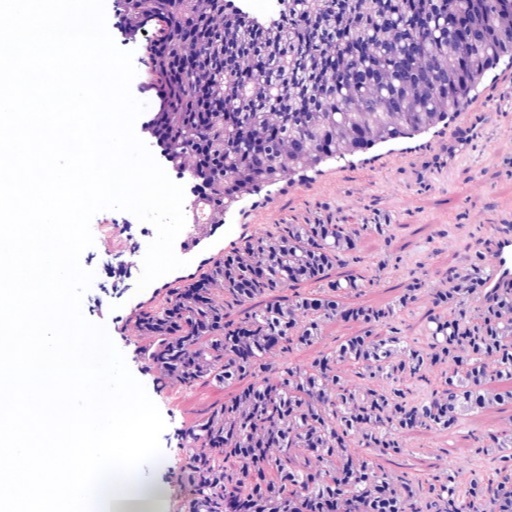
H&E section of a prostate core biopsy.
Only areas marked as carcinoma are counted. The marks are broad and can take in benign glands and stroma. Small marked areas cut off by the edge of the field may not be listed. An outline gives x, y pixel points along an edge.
Diagnosis: adenocarcinoma
Gleason pattern 5: under 5% of the tissue
Pattern 5:
423,287 421,286 422,281 420,278 413,278 408,286 398,295 381,306 369,303 351,306 343,300 324,296 295,296 288,300 269,301 261,307 264,312 282,316 285,320 289,320 297,311 324,310 323,314 320,314 306,323 298,333 292,345 292,350 298,355 301,355 318,341 321,336 320,327 322,325 330,326 335,321 339,323 385,323 392,319 393,315 396,316 407,305 413,294
511,389 499,393 487,393 482,390 474,390 472,393 462,391 458,395 446,395 440,403 436,398 431,401 426,401 423,406 417,406 407,413 406,408 403,405 396,404 394,408 394,415 399,421 401,429 404,431 411,429 420,429 422,431 433,430 434,428 433,429 432,427 427,426 424,422 426,419 433,422 436,421 440,427 439,428 446,431 457,421 457,417 460,415 465,418 471,418 486,409 494,410 511,405